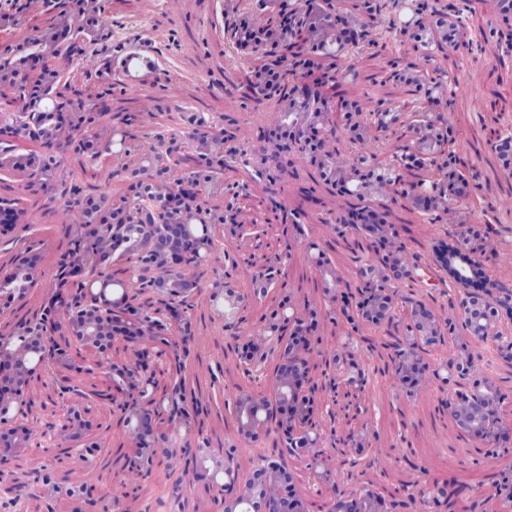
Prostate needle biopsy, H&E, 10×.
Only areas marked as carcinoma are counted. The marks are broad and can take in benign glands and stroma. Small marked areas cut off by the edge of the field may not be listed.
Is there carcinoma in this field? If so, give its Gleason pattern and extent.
Yes: adenocarcinoma of the prostate, Gleason pattern 4.
Pattern 4 in nearly all of the tissue.
No cribriform glands.